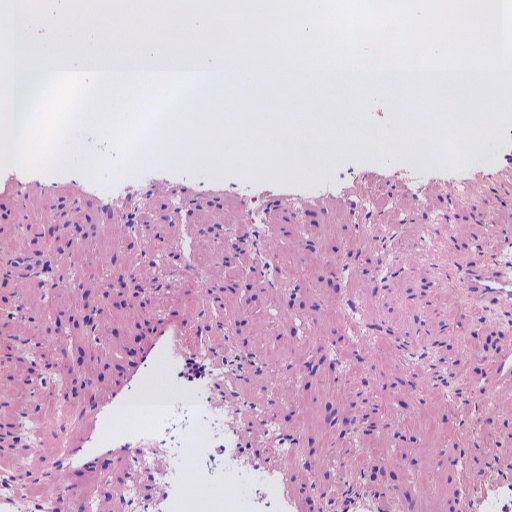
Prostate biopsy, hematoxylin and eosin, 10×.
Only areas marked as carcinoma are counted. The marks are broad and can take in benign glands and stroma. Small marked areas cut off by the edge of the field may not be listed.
Benign prostatic tissue; no carcinoma.